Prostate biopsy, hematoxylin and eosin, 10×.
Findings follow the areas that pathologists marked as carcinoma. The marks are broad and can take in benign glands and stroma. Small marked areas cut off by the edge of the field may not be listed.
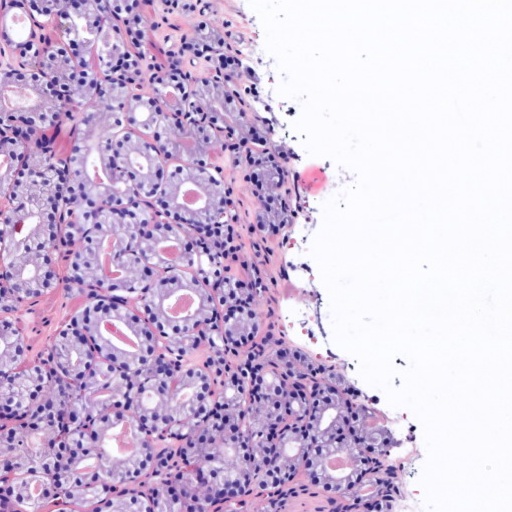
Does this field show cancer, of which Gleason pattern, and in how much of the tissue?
Yes: adenocarcinoma of the prostate, Gleason pattern 4.
Pattern 4 in about 90% of the tissue.
No cribriform glands.